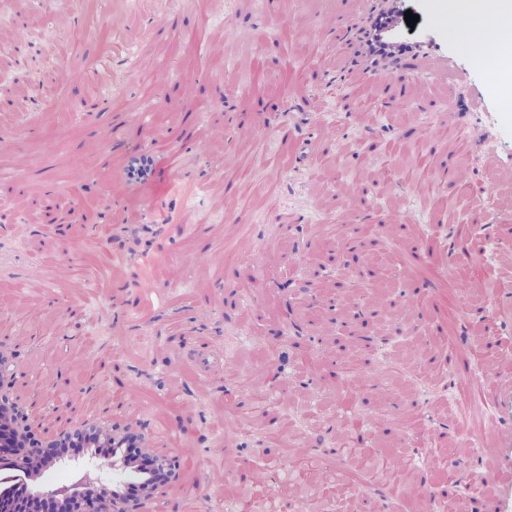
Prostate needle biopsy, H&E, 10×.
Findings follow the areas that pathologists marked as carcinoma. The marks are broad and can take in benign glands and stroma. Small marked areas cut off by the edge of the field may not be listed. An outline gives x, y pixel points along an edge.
No carcinoma. Benign prostate.